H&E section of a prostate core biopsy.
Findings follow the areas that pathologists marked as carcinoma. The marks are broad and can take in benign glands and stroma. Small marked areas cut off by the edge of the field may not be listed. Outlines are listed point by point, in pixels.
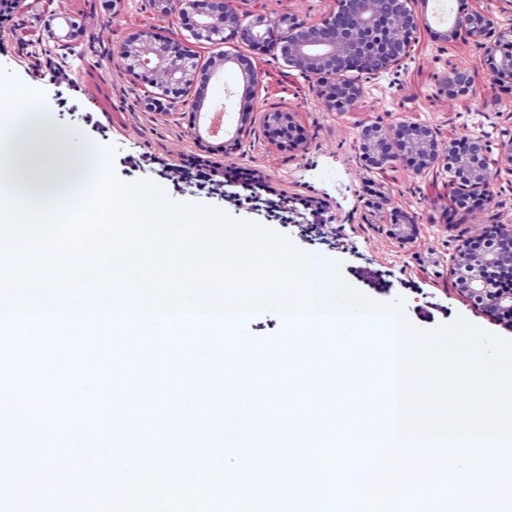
Prostatic adenocarcinoma, Gleason pattern 4 in about 15% and pattern 3 in about 10% of the tissue.
There is a cribriform component.
Pattern 4:
118,41 115,58 130,78 163,100 183,100 190,94 202,60 198,53 154,32 131,33
421,32 412,12 397,0 342,0 324,22 282,40 276,63 287,73 379,74 409,61
495,227 464,239 448,257 446,273 466,303 511,332 511,234
Pattern 3:
188,0 177,8 176,25 191,45 207,52 206,69 188,110 191,144 207,156 227,154 249,134 260,93 259,73 250,56 234,45 239,14 223,5